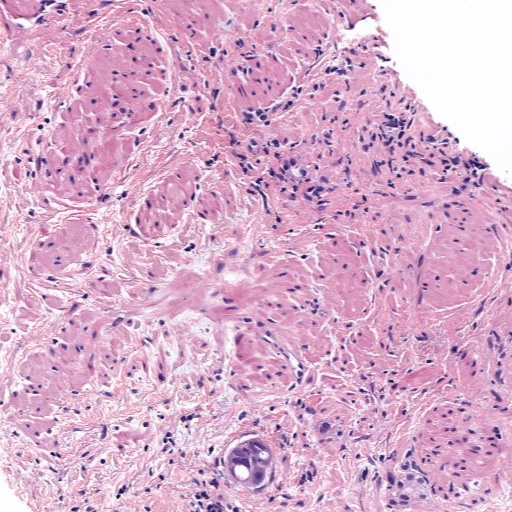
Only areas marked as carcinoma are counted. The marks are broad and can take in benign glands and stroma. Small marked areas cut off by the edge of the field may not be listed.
Prostate needle biopsy, H&E, 10×.
Adenocarcinoma, Gleason pattern 4 in under 5% of the tissue.